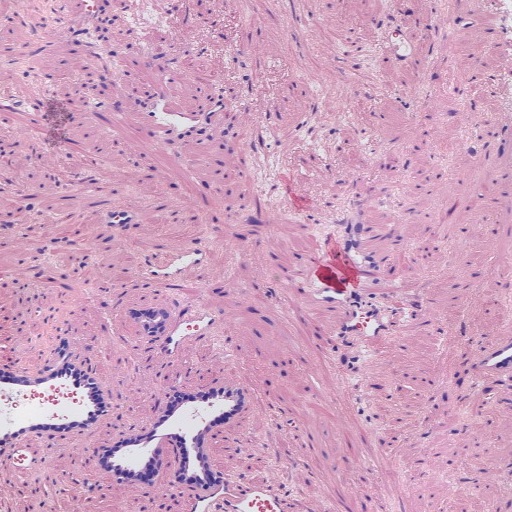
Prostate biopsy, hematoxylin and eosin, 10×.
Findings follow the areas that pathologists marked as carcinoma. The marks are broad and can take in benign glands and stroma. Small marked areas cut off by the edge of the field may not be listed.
Benign prostatic tissue; no carcinoma.